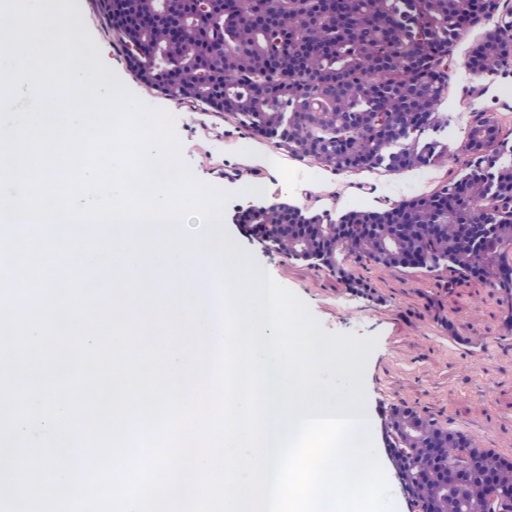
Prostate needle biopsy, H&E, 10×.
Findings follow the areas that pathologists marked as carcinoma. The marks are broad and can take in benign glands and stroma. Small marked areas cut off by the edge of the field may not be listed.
Diagnosis: adenocarcinoma
Gleason pattern 4: about 70% of the tissue
Cribriform glands are present.